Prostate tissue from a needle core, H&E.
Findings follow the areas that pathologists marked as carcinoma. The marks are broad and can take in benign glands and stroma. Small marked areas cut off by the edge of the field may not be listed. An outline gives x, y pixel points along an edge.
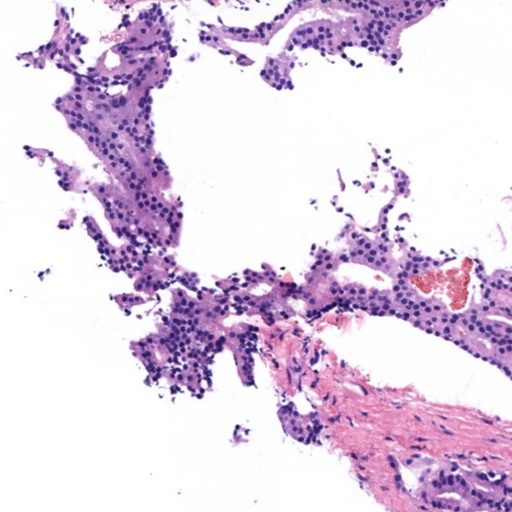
Adenocarcinoma of the prostate, Gleason pattern 4 in under 5% of the tissue.
Pattern 4:
320,2 354,16 410,23 423,17 441,0 320,0